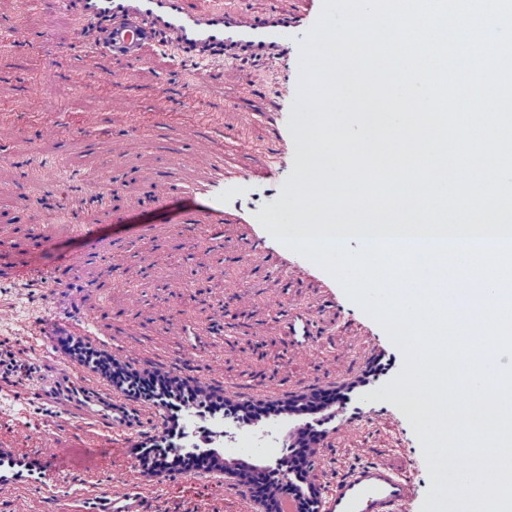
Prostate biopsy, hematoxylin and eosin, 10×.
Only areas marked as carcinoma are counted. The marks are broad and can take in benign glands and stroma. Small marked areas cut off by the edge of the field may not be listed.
Benign prostatic tissue; no carcinoma.